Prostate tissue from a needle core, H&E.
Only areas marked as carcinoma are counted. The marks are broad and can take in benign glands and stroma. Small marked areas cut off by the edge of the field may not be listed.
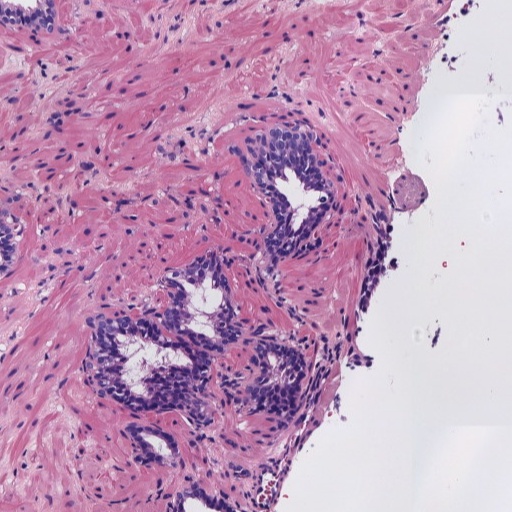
No carcinoma. Benign prostate.